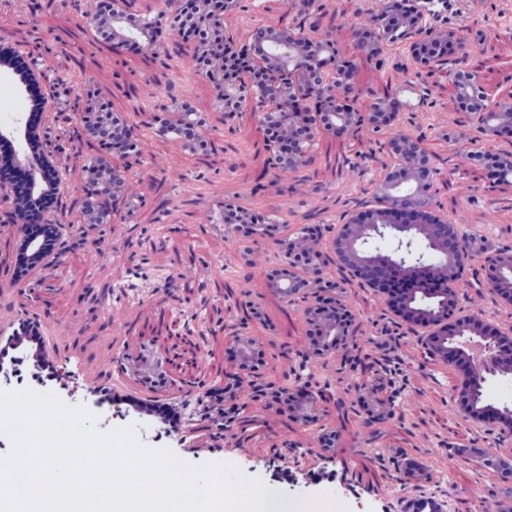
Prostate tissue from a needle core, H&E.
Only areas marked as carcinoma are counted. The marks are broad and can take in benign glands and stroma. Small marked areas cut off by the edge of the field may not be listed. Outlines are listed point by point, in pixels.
Adenocarcinoma of the prostate, Gleason pattern 4 in nearly all of the tissue.
Cribriform pattern: absent.
Pattern 4:
0,0 25,100 0,127 5,309 206,440 511,511 511,400 485,399 511,378 511,0